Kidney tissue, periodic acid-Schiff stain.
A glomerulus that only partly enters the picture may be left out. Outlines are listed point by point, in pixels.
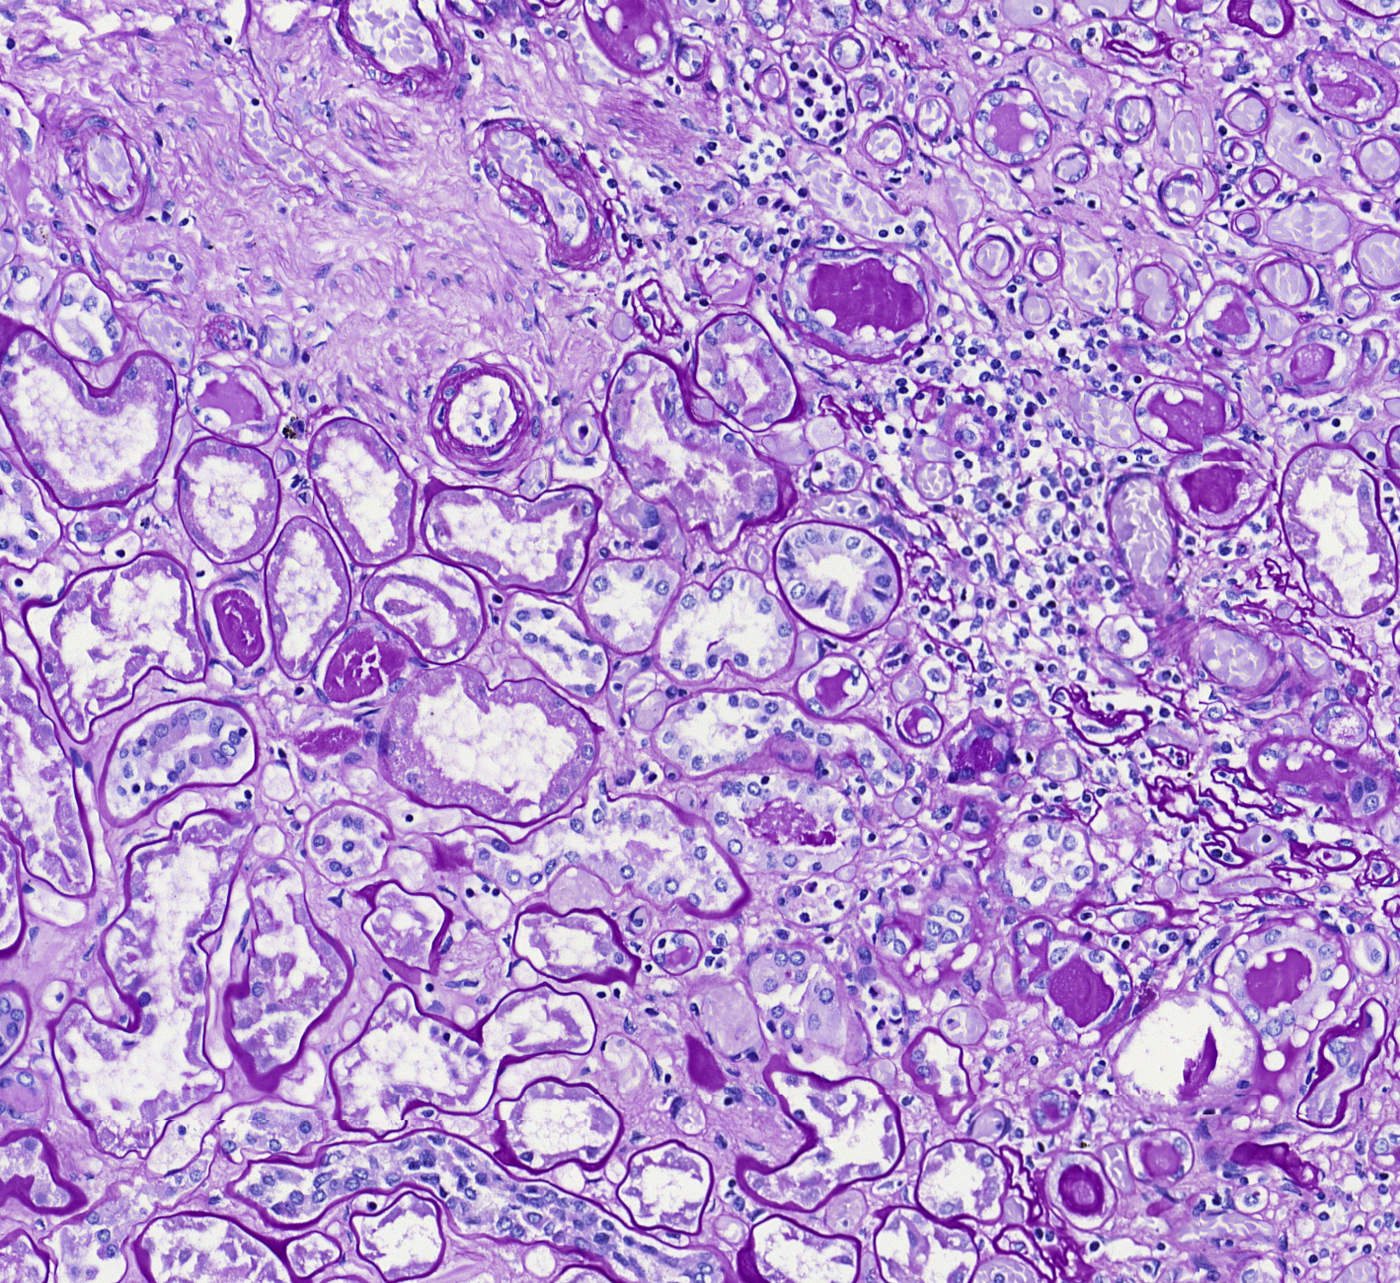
No glomeruli in this field.